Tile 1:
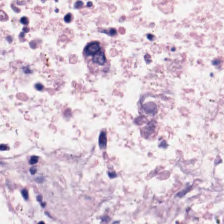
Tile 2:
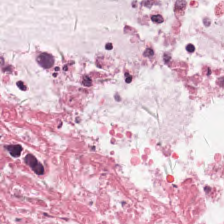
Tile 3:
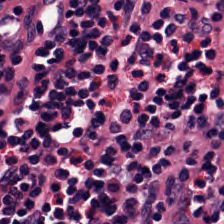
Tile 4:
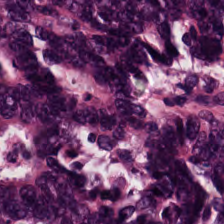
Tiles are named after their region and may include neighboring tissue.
Gastric cancer specimens, H&E, small tiles scanned at 20×.
Tile 1: debris.
Tile 2: debris.
Tile 3: lymphocyte aggregate.
Tile 4: tumor epithelium.